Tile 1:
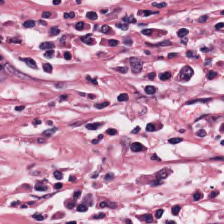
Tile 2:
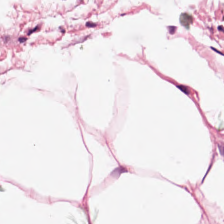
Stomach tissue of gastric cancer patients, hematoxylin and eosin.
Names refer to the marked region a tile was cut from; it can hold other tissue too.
Tile 1: stroma.
Tile 2: adipose tissue.